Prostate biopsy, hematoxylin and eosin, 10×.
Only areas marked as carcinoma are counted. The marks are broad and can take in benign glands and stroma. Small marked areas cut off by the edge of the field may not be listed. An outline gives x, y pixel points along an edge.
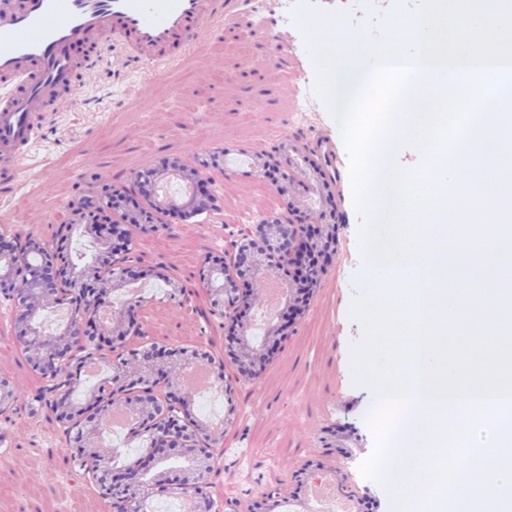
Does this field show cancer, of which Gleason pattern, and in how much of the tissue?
Yes: adenocarcinoma of the prostate, Gleason pattern 4.
Pattern 4 in about 60% of the tissue.
No cribriform glands.
Pattern 4:
(312, 146) (189, 151) (129, 187) (70, 169) (50, 243) (0, 228) (0, 511) (230, 511) (215, 479) (236, 384) (277, 358) (335, 242); excluding (197, 169) (204, 171) (215, 178) (216, 177) (230, 189) (236, 188) (237, 190) (243, 190) (248, 187) (258, 185) (263, 186) (267, 190) (268, 199) (256, 213) (252, 214) (250, 218) (239, 224) (237, 229) (232, 233) (230, 241) (224, 245) (212, 246) (207, 242) (203, 235) (203, 230) (217, 205) (220, 203) (221, 190) (213, 181) (201, 176) (196, 170)
(359, 433) (336, 423) (318, 433) (316, 446) (296, 460) (283, 479) (260, 490) (241, 511) (377, 511) (378, 500) (342, 469) (357, 459)